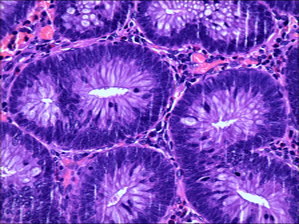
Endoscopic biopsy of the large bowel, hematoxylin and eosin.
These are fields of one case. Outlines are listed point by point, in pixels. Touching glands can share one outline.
Epithelium in the picture above:
34,0 0,0 0,38 16,22 24,20 33,6
0,123 0,223 66,223 49,195 52,155 36,140
172,76 145,46 97,43 29,64 6,101 17,124 48,142 103,148 155,125
54,22 72,41 106,37 124,22 131,0 56,0 58,15
168,160 133,146 97,155 80,174 72,223 156,223 173,191
135,21 158,45 200,43 232,55 255,50 273,30 257,0 140,0
187,88 167,131 188,201 208,223 298,223 298,171 253,151 284,133 279,83 254,69 229,68
266,0 274,9 298,15 298,0
295,47 286,52 287,60 285,67 287,82 286,89 298,122 298,47
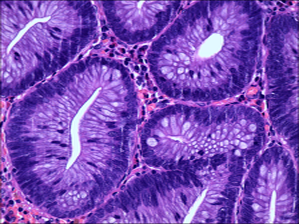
Epithelium in the picture above:
0,94 18,95 79,52 95,32 90,0 0,0
113,58 72,63 10,110 4,131 15,178 42,212 87,214 124,177 136,98 128,70
261,115 239,105 156,110 140,152 166,170 133,180 87,223 234,223 240,180 264,140
102,0 111,28 128,43 150,39 175,16 179,0
197,0 152,43 148,65 170,96 208,100 235,95 255,71 260,8 255,0
278,145 268,148 251,166 238,223 298,223 298,173
277,14 266,30 269,80 265,98 275,131 295,149 298,159 298,22 289,14
This is low-grade dysplasia (intraepithelial neoplasia).